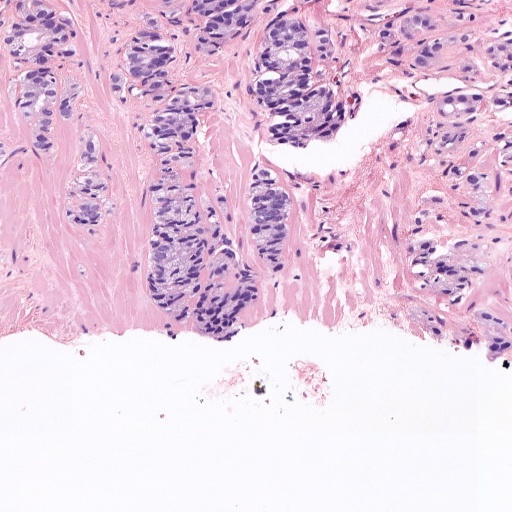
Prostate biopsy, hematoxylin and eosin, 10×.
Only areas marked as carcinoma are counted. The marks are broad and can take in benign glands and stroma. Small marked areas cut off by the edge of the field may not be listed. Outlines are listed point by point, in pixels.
Prostatic adenocarcinoma, Gleason pattern 4 in about 30% of the tissue.
No cribriform glands.
Pattern 4:
(321, 0) (167, 2) (136, 21) (102, 74) (107, 107) (140, 102) (153, 165) (137, 286) (167, 328) (221, 342) (262, 285) (282, 277) (286, 200) (256, 148) (331, 144) (353, 117) (339, 87) (311, 88) (308, 19)